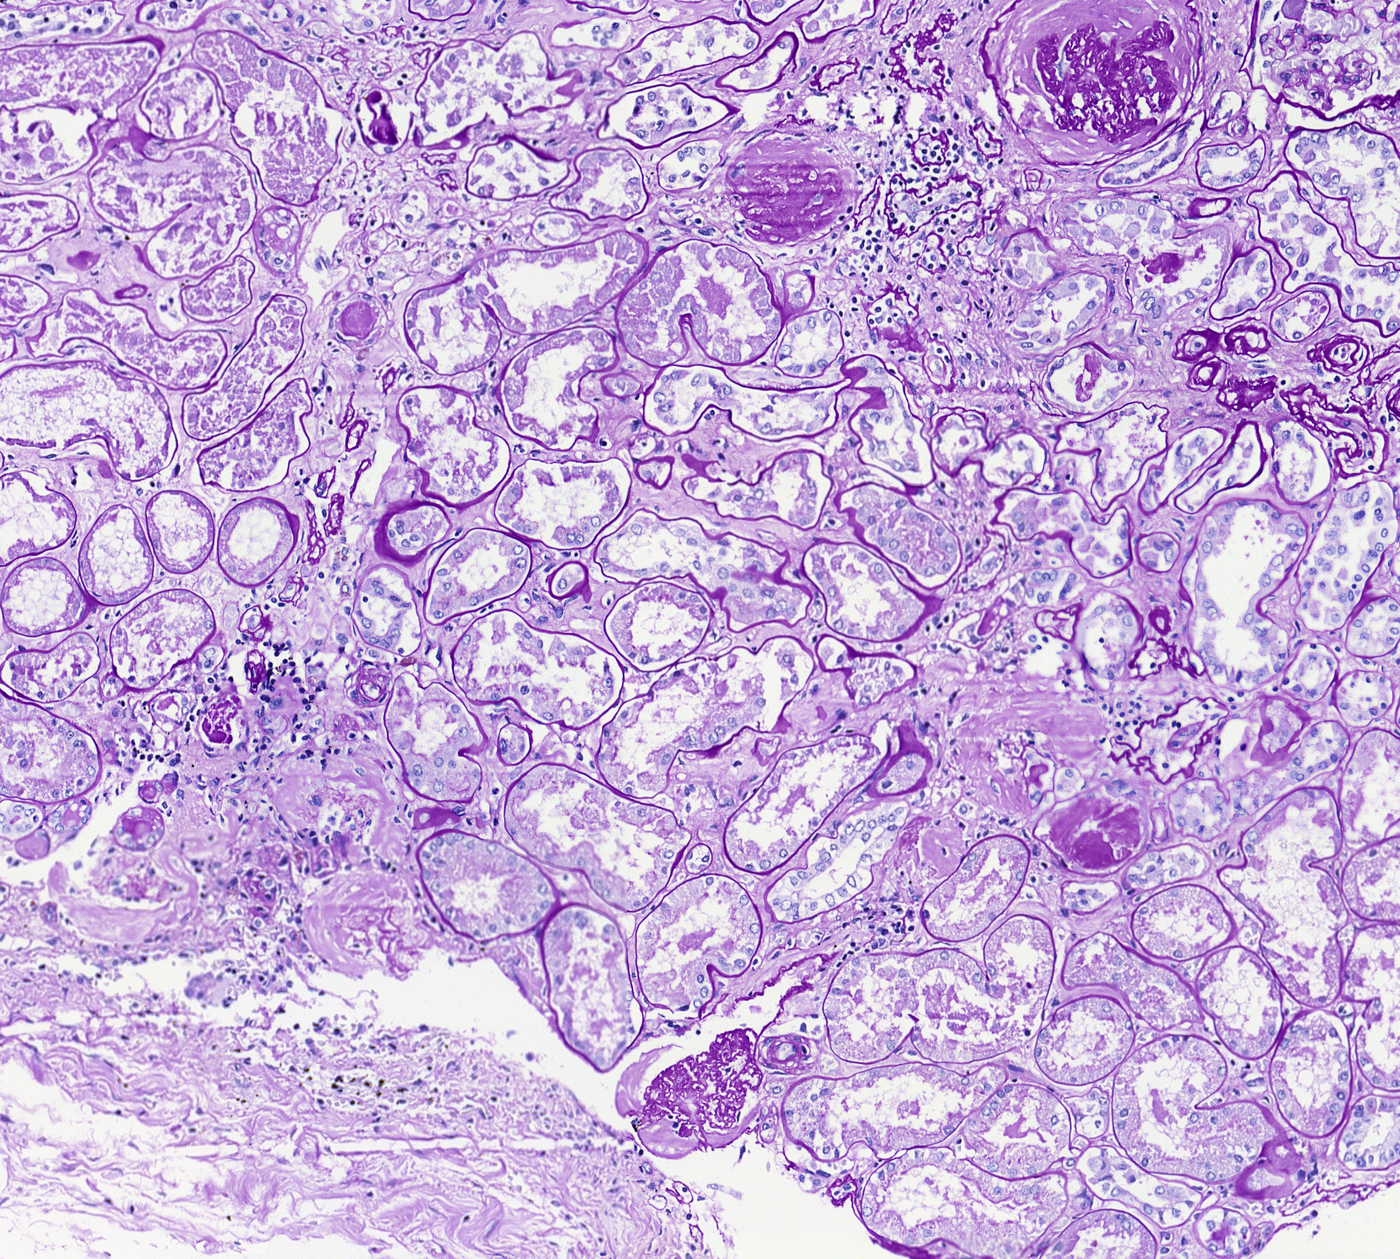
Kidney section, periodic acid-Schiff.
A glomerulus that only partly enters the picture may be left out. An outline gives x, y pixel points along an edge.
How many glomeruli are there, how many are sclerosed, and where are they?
3 glomeruli: 1 non-sclerosed and 2 sclerotic.
Non-sclerosed:
- 1248,2 1244,89 1318,131 1399,107 1399,0 (cut by the edge)
Sclerotic:
- 861,150 780,124 726,193 771,262 855,237
- 989,29 981,114 1050,168 1134,162 1204,106 1216,21 1200,0 1016,0 (cut by the edge)